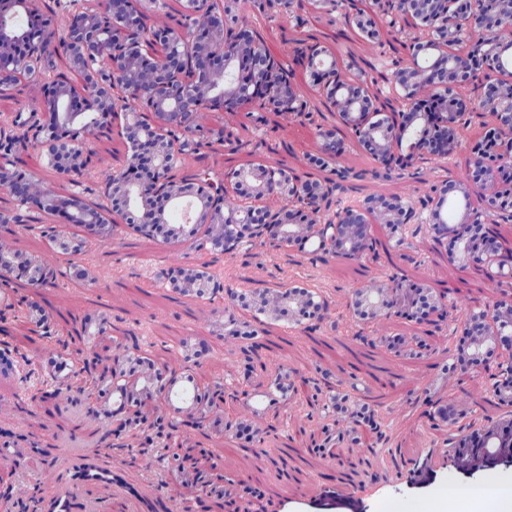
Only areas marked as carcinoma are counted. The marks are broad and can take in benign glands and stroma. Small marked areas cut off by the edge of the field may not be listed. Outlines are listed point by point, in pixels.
H&E section of a prostate core biopsy.
Adenocarcinoma, Gleason pattern 4 in nearly all of the tissue.
Cribriform pattern: absent.
Pattern 4:
(0, 12) (0, 511) (400, 496) (511, 455) (511, 0)